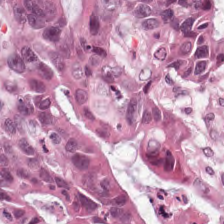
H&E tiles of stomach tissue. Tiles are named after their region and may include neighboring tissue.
Tissue type: tumor epithelium.
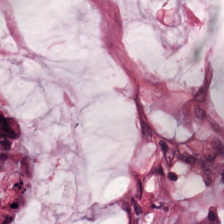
Tissue type: mucin.